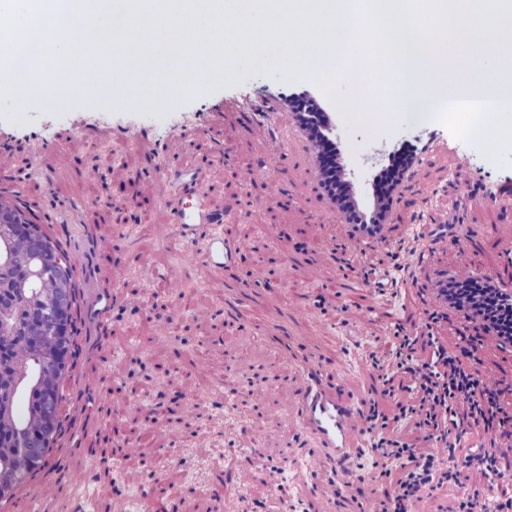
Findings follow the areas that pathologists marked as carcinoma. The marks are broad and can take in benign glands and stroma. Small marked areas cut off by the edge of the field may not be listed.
Prostate biopsy, hematoxylin and eosin, 10×.
Adenocarcinoma of the prostate, Gleason pattern 4 in about 10% of the tissue.
No cribriform glands.